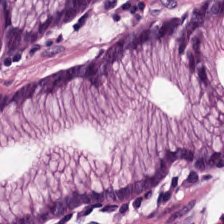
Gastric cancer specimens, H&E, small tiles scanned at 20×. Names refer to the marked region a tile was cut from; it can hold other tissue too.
Region of normal mucosa.
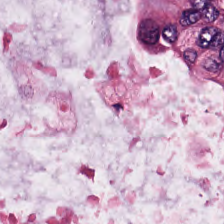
Region of mucus.
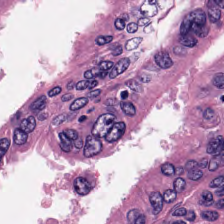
Region of tumor epithelium.
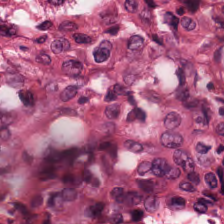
Region of tumor epithelium.